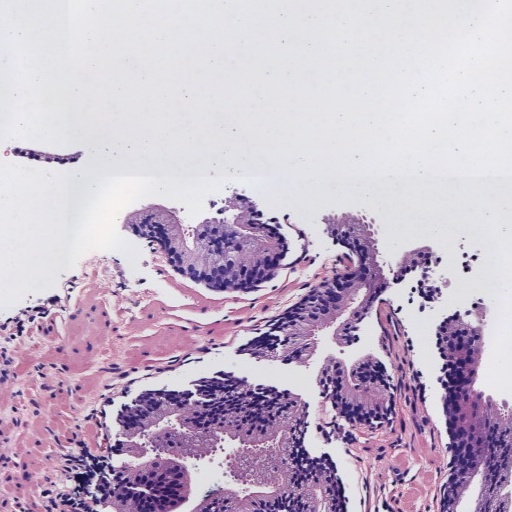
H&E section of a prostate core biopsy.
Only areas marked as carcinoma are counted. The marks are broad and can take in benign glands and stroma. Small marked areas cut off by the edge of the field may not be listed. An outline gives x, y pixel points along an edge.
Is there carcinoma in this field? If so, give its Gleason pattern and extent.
Benign prostatic tissue; no carcinoma.